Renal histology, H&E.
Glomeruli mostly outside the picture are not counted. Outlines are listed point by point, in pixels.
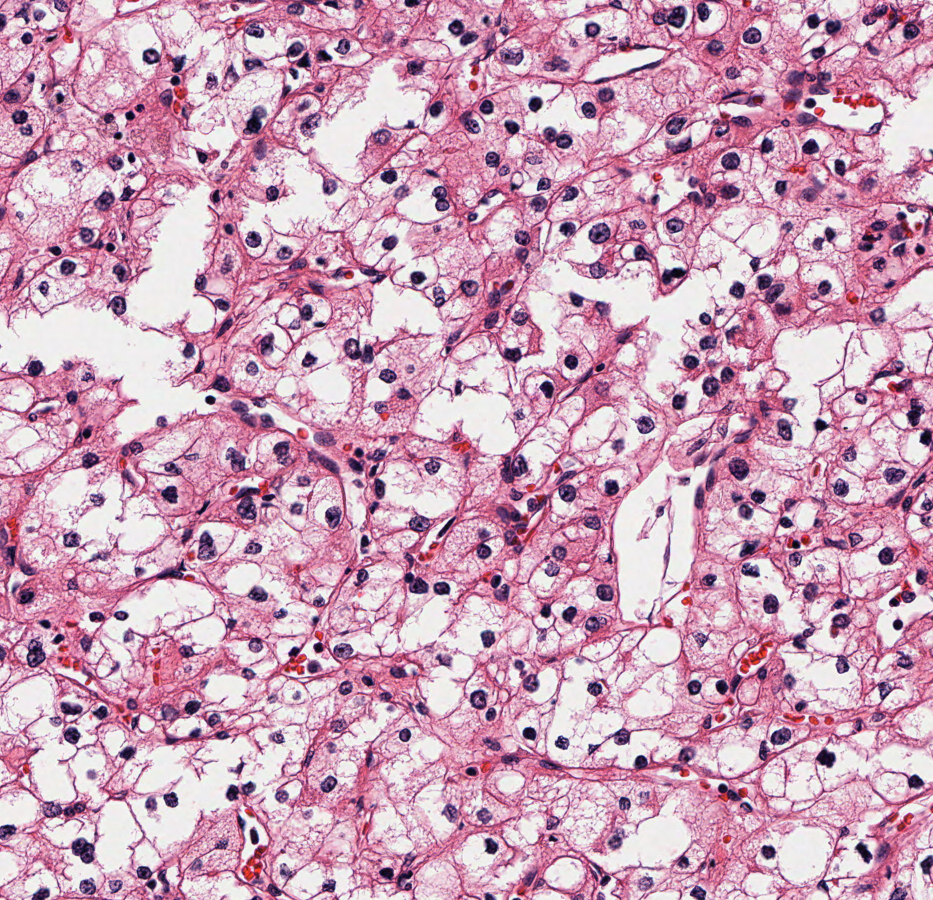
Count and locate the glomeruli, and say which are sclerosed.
No glomeruli in this field.